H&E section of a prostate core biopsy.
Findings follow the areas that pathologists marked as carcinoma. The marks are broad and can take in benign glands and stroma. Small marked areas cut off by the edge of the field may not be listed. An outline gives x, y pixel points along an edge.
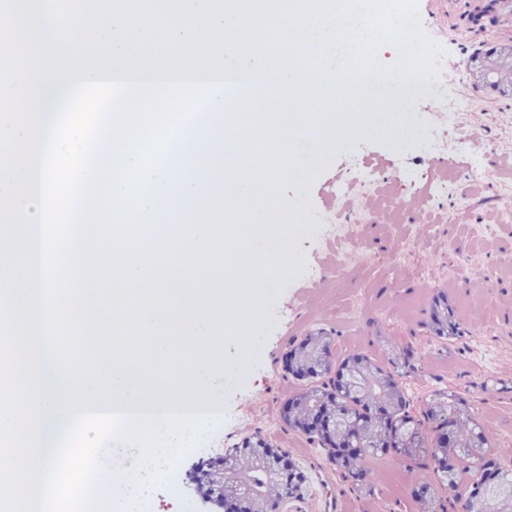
Diagnosis: adenocarcinoma
Gleason pattern 4: about 40% of the tissue
Cribriform pattern: absent.
Pattern 4:
511,465 501,461 499,447 468,412 452,378 447,387 412,397 417,352 393,324 373,326 374,356 342,357 338,329 314,323 275,357 279,375 296,388 278,415 301,442 326,454 338,477 318,494 283,445 251,431 191,462 185,476 206,502 233,511 276,511 291,502 312,511 367,511 386,499 362,454 385,449 418,469 435,470 412,489 417,511 442,511 449,499 460,511 511,511
436,287 428,290 428,323 439,349 449,363 451,374 454,374 459,356 468,340 460,322 460,308 456,305 456,299 445,289
470,50 463,59 463,69 472,92 487,99 511,100 511,44 481,44